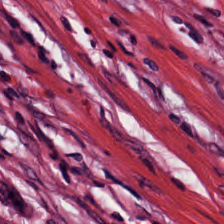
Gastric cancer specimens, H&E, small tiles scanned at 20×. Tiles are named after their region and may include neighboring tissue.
Region of smooth muscle.
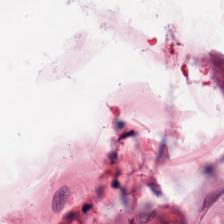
Region of mucin.
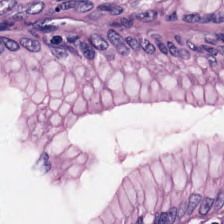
Region of normal gastric mucosa.
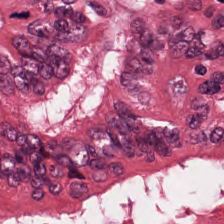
Region of tumor epithelium.
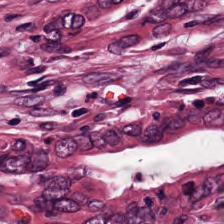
Region of tumor epithelium.
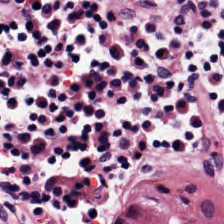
Region of lymphocyte aggregate.